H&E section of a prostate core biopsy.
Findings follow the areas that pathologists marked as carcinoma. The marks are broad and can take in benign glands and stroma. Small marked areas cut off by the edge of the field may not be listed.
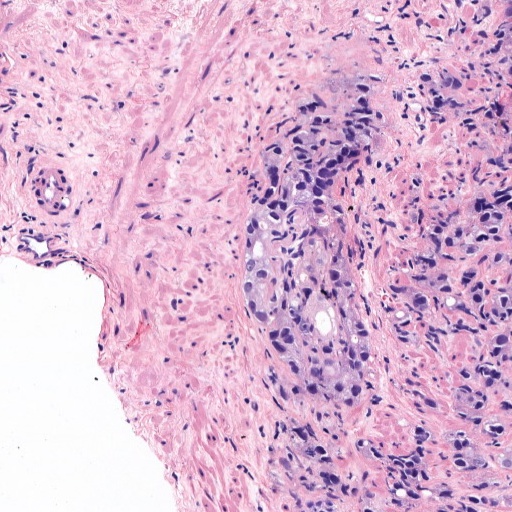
Prostatic adenocarcinoma, Gleason pattern 5 in about 25% of the tissue.